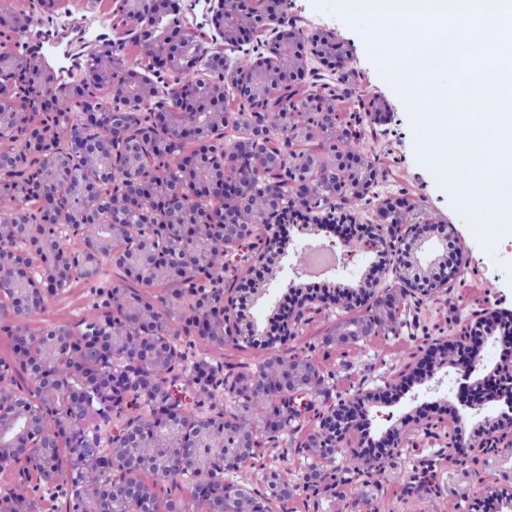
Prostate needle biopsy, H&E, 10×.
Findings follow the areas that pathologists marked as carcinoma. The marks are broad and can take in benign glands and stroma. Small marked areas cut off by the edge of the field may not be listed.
Adenocarcinoma of the prostate, Gleason pattern 4 in about 75% of the tissue.
Cribriform pattern: absent.